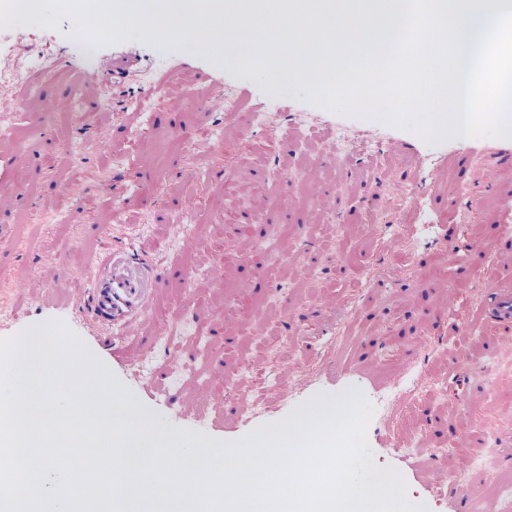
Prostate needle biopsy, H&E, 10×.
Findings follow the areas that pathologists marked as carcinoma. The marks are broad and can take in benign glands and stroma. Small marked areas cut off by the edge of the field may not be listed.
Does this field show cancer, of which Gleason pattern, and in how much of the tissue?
No carcinoma. Benign prostate.